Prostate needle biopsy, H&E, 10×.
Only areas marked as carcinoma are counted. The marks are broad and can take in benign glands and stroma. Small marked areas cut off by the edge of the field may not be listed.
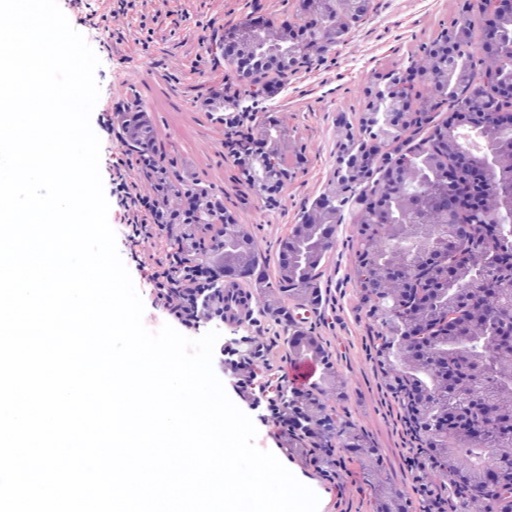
Adenocarcinoma of the prostate, Gleason pattern 4 in nearly all of the tissue.
Cribriform pattern: absent.